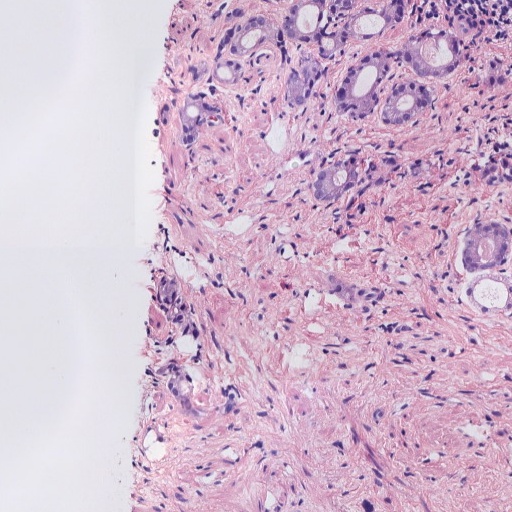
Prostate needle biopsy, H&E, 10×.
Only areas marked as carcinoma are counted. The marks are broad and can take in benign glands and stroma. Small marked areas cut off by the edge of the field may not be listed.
Adenocarcinoma, Gleason pattern 3 in about 20% of the tissue.